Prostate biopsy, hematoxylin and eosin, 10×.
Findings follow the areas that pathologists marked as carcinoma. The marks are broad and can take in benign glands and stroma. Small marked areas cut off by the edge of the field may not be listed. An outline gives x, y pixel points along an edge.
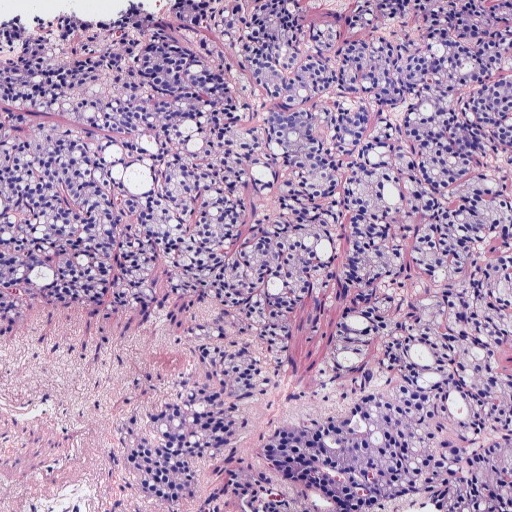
Diagnosis: adenocarcinoma of the prostate
Gleason pattern 4: about 90% of the tissue
Pattern 4:
(0, 32) (0, 353) (198, 361) (132, 511) (511, 511) (511, 0) (172, 0)